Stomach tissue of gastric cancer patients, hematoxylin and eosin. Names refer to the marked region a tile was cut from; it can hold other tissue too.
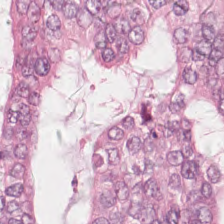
Region of tumor epithelium.
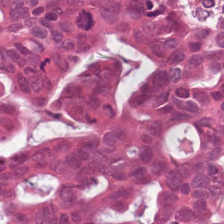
Region of tumor epithelium.